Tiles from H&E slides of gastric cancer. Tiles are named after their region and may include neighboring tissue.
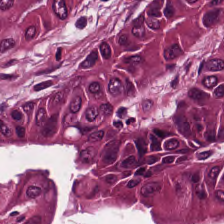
Region of tumor epithelium.
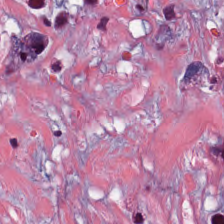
Region of stroma.
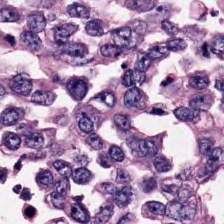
Region of tumor epithelium.
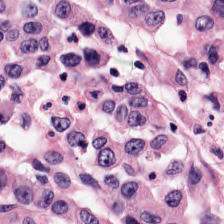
Region of tumor epithelium.